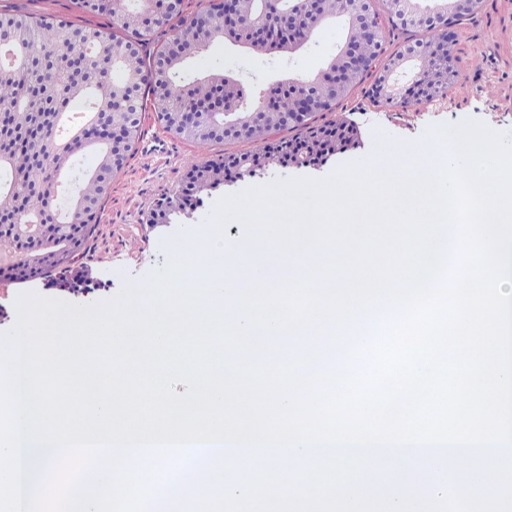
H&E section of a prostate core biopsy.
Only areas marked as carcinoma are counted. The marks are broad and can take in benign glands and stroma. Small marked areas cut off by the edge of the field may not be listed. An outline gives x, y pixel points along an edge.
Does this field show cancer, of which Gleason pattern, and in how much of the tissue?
Yes: prostatic adenocarcinoma, Gleason pattern 4.
Pattern 4 in about 85% of the tissue.
Cribriform glands are present.
Pattern 4:
0,287 92,249 153,132 174,167 145,231 203,184 324,152 354,108 446,109 497,0 0,0